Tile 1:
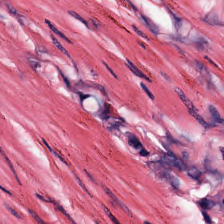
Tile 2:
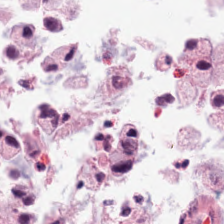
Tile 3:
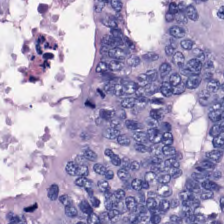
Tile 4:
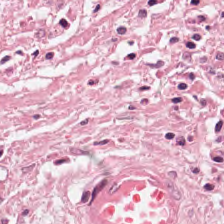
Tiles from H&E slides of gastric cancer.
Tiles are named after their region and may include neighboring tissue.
Tile 1: smooth muscle.
Tile 2: debris.
Tile 3: tumor epithelium.
Tile 4: stroma.